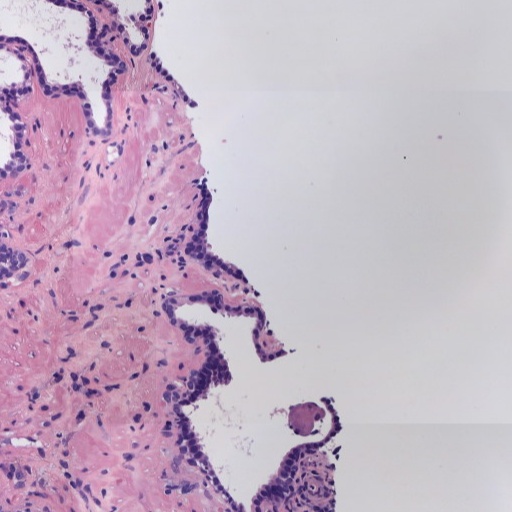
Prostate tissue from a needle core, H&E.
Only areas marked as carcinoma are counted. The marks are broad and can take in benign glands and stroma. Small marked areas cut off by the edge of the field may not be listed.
Benign prostatic tissue; no carcinoma.